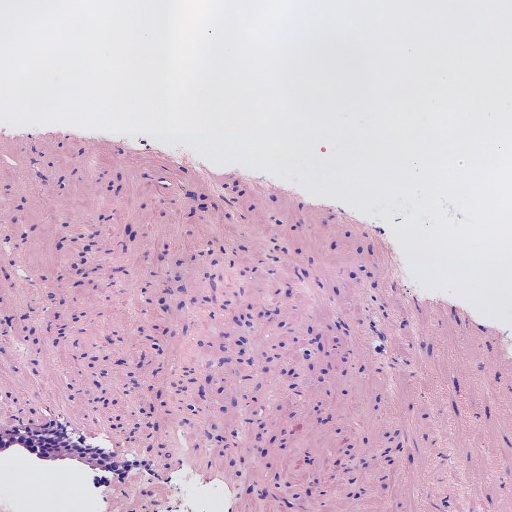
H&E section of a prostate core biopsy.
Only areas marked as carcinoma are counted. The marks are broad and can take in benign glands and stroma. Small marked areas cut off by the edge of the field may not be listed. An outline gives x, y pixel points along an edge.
Benign prostatic tissue; no carcinoma.